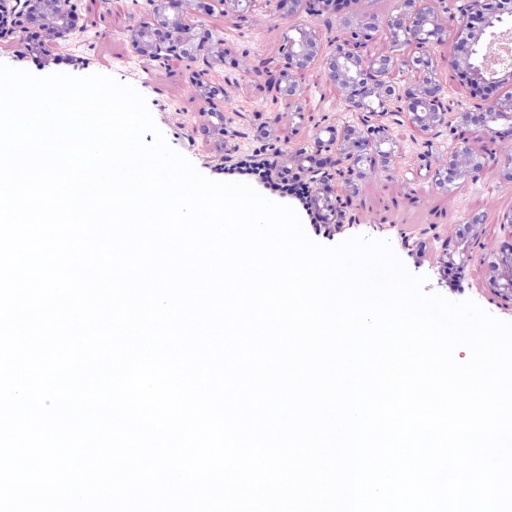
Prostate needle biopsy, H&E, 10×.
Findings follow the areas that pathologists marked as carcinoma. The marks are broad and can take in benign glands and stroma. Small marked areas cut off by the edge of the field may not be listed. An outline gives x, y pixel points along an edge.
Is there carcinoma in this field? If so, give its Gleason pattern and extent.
Yes: adenocarcinoma, Gleason pattern 4.
Pattern 4 in about 75% of the tissue.
Pattern 4:
12,17 18,49 85,71 144,53 178,134 206,165 276,150 325,50 304,0 20,0
481,0 403,0 392,14 347,8 335,17 336,45 326,55 326,71 337,101 318,127 293,142 276,168 276,176 295,186 325,221 346,227 372,187 401,171 405,147 440,135 447,114 442,70 455,58
510,86 486,108 473,101 452,117 448,127 451,145 442,156 437,180 447,189 470,194 480,211 465,213 453,223 431,257 430,270 451,292 470,292 486,303 511,306